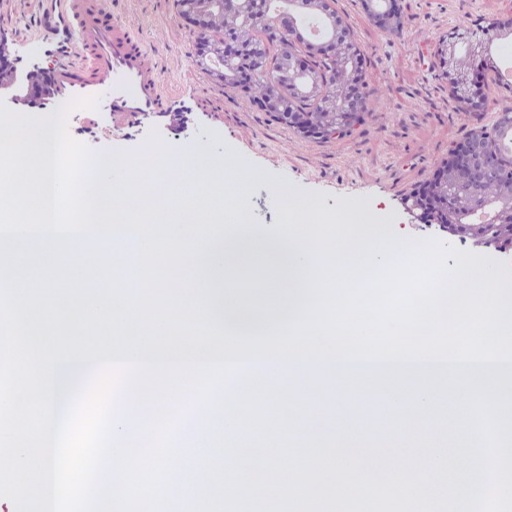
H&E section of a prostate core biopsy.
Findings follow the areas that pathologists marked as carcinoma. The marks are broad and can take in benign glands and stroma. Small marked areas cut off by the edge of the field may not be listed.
Adenocarcinoma of the prostate, Gleason pattern 4 in about 45% of the tissue.